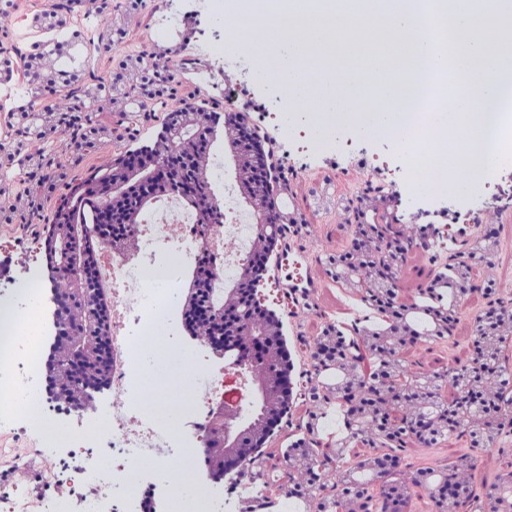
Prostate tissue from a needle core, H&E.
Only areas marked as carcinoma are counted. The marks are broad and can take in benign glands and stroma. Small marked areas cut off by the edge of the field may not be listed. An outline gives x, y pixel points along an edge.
Adenocarcinoma, Gleason pattern 4 in about 80% of the tissue.
Cribriform pattern: absent.
Pattern 4:
(0, 0) (0, 289) (21, 269) (43, 212) (65, 184) (162, 124) (152, 149) (128, 151) (75, 184) (51, 216) (48, 402) (64, 415) (83, 414) (113, 378) (117, 355) (94, 245) (106, 240) (132, 260) (143, 207) (179, 195) (196, 224) (182, 331) (226, 363) (238, 360) (202, 437) (217, 483) (269, 436) (293, 394) (282, 325) (256, 289) (280, 228) (259, 135) (242, 113) (176, 107) (192, 83) (194, 30) (191, 38) (166, 0)
(334, 160) (306, 204) (346, 242) (314, 264) (363, 315) (318, 330) (312, 394) (240, 471) (243, 511) (511, 511) (511, 213) (442, 220) (404, 207) (381, 158)